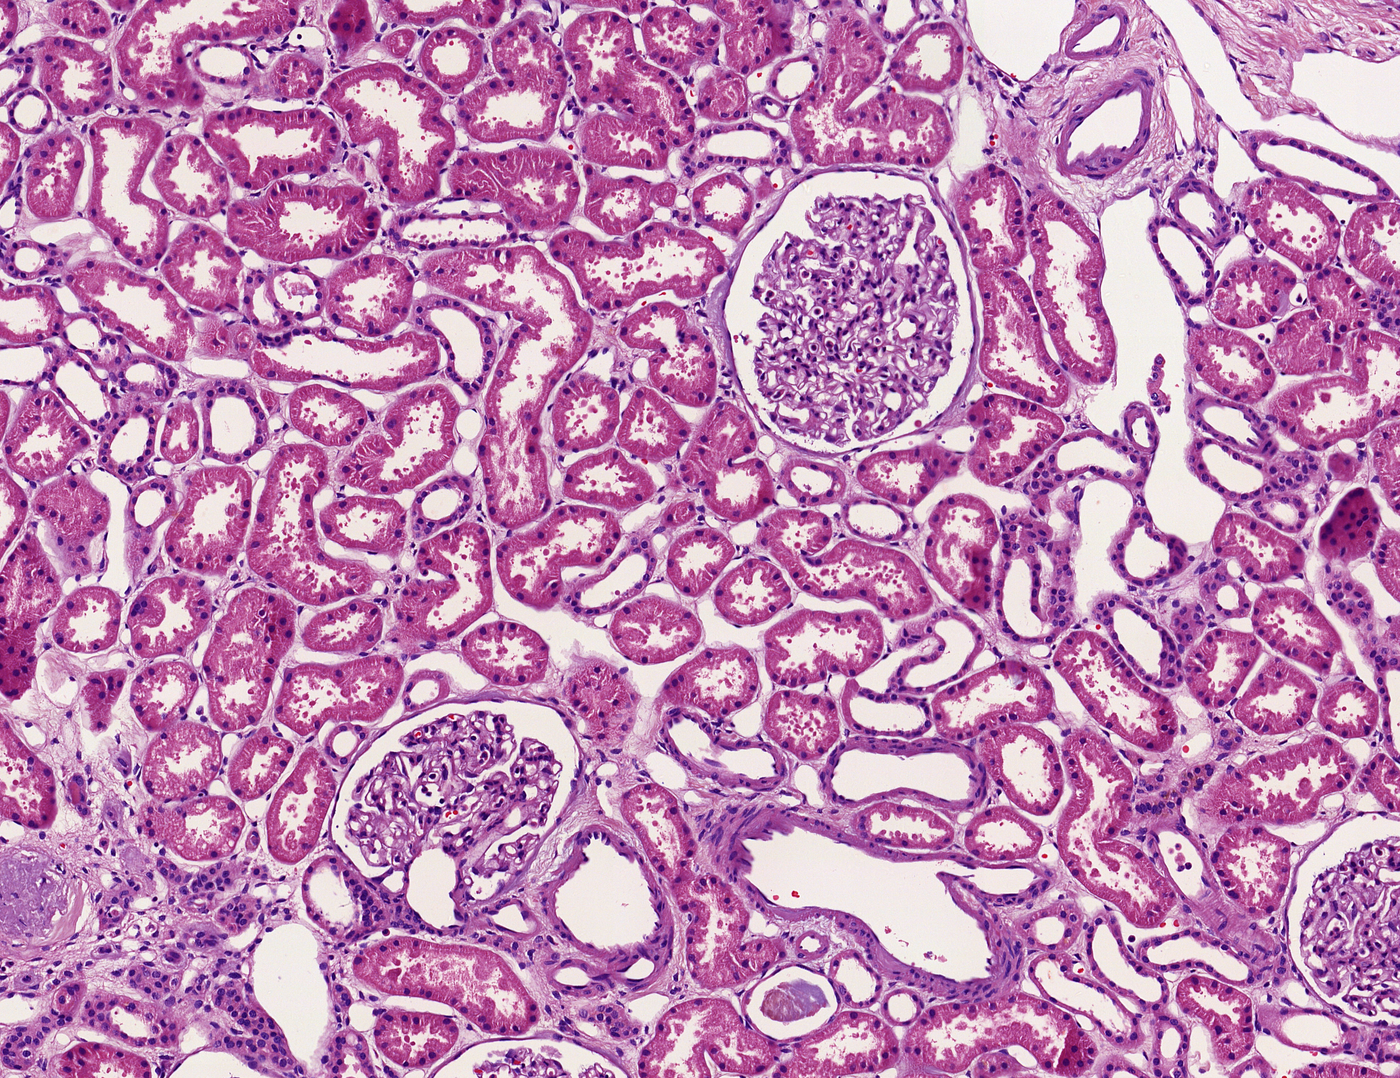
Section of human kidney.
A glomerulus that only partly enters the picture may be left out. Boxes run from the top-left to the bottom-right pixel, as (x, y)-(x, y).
5 glomeruli: 4 normal and 1 sclerosed.
Sclerosed:
- (0, 848)-(84, 959) (cut by the edge)
Normal:
- (321, 679)-(582, 924)
- (433, 1018)-(638, 1077) (cut by the edge)
- (714, 157)-(986, 458)
- (1275, 799)-(1399, 1044) (cut by the edge)